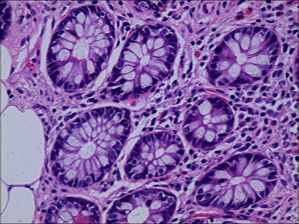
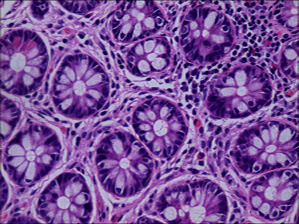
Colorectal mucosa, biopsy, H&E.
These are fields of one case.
The tissue shows bland colorectal crypts without dysplasia.